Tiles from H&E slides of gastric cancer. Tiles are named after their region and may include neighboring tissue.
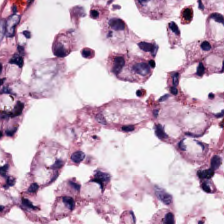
Region of tumor epithelium.
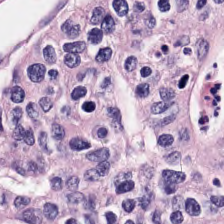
Region of tumor epithelium.